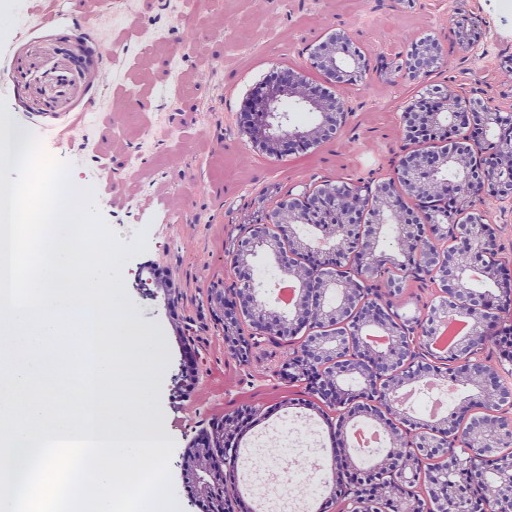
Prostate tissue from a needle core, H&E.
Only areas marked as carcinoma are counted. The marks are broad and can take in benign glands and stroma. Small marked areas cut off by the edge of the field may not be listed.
Adenocarcinoma of the prostate, Gleason pattern 3 in nearly all of the tissue.